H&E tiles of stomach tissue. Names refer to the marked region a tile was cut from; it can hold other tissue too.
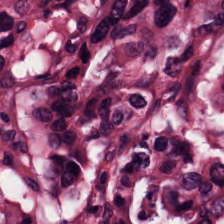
Tumor epithelium.
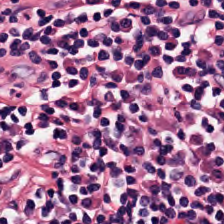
Lymphocyte aggregate.
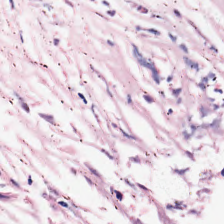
Stroma.
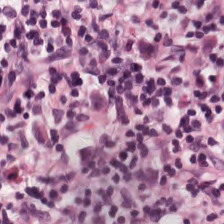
Lymphocyte aggregate.